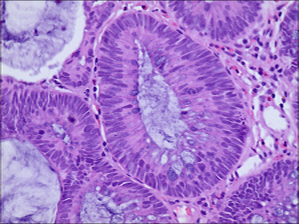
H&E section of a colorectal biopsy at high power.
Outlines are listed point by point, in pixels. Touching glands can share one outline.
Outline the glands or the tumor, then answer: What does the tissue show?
Epithelium:
0,89 0,138 36,143 66,173 60,223 172,223 162,201 101,159 98,130 78,97
129,14 104,35 99,98 107,145 143,183 193,196 237,160 240,96 207,48 147,14
177,17 200,34 235,38 253,20 263,0 170,0
298,162 279,161 258,179 242,186 221,214 238,223 298,223
298,0 289,6 281,24 283,33 280,38 282,48 279,55 289,53 294,58 292,65 283,72 285,75 298,68
Low-grade intraepithelial neoplasia.